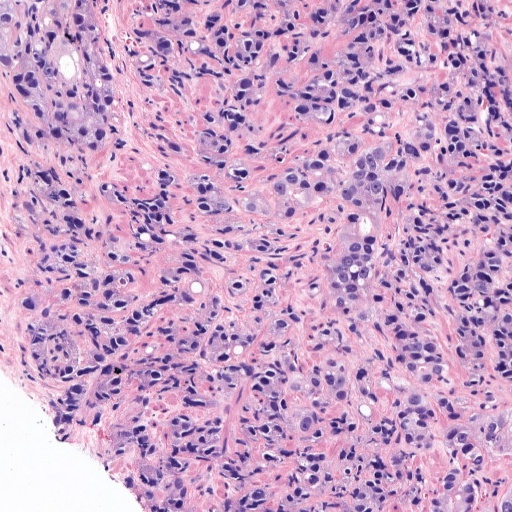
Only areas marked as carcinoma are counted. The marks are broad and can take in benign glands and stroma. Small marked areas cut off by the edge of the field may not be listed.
Prostate tissue from a needle core, H&E.
Diagnosis: adenocarcinoma
Gleason pattern 5: about 85% of the tissue